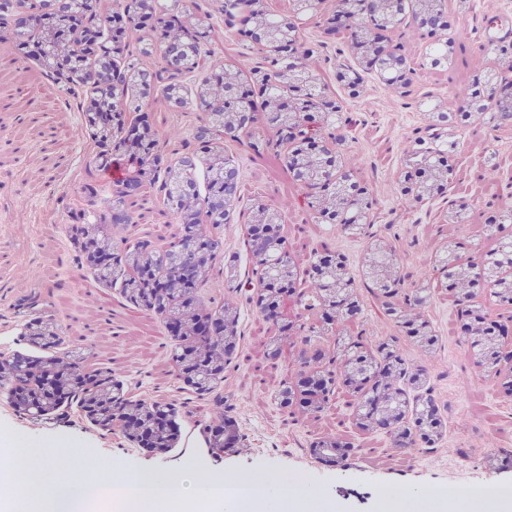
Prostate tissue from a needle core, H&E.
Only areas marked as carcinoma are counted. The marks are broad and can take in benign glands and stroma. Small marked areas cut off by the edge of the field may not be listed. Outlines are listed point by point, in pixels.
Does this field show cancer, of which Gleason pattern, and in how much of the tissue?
Yes: prostatic adenocarcinoma, Gleason pattern 4.
Pattern 4 in nearly all of the tissue.
Cribriform pattern: absent.
Pattern 4:
0,0 0,51 87,151 45,239 167,352 114,371 53,297 7,288 1,399 152,457 196,423 234,457 511,461 511,0